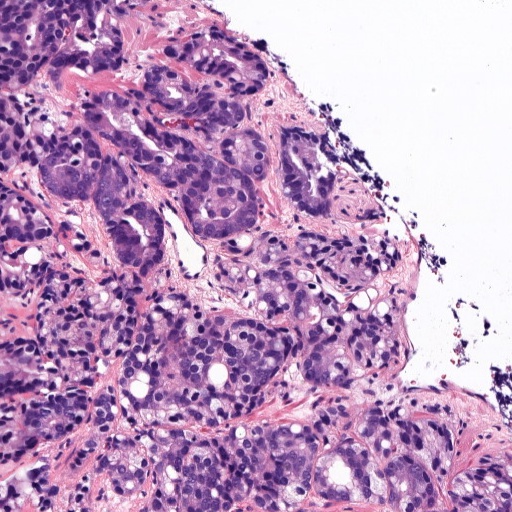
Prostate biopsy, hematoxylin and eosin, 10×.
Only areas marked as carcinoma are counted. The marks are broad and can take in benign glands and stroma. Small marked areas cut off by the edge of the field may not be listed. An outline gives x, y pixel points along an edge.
Adenocarcinoma of the prostate, Gleason pattern 4 in about 20% of the tissue.
Pattern 4:
(91, 390) (71, 381) (24, 403) (0, 407) (0, 511) (49, 510) (59, 483) (42, 455) (82, 425)
(0, 94) (29, 88) (45, 74) (104, 81) (118, 73) (95, 71) (119, 34) (127, 36) (121, 18) (146, 0) (0, 0)
(79, 289) (72, 306) (77, 323) (102, 329) (100, 362) (119, 363) (120, 407) (142, 425) (206, 433) (255, 417) (297, 345) (280, 326) (225, 309) (204, 311) (177, 289) (155, 291) (139, 311) (137, 288) (118, 271)
(511, 449) (485, 455) (462, 468) (446, 487) (442, 501) (423, 511) (511, 511)